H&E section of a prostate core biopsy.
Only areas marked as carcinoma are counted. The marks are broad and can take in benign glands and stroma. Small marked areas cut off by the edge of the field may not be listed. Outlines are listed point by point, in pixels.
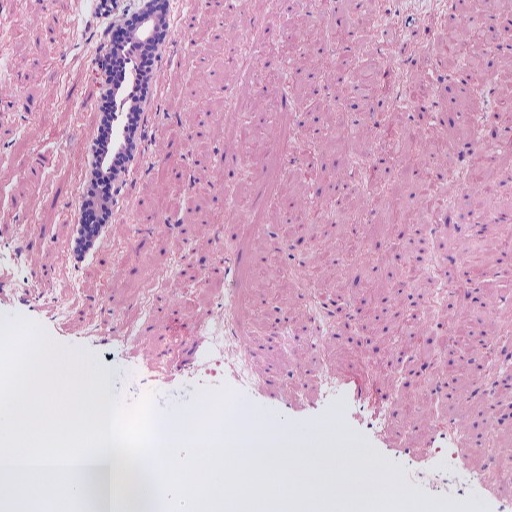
Benign prostatic tissue; no carcinoma.